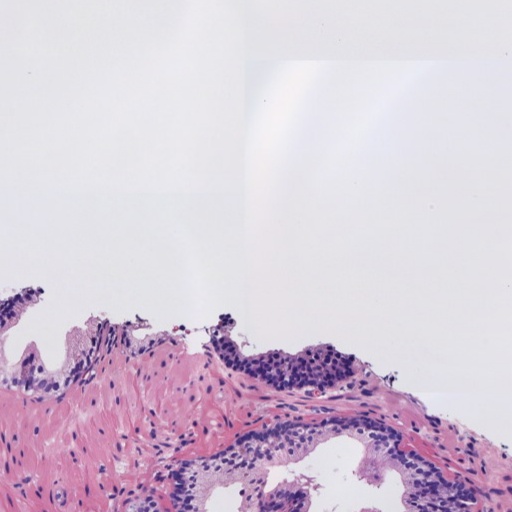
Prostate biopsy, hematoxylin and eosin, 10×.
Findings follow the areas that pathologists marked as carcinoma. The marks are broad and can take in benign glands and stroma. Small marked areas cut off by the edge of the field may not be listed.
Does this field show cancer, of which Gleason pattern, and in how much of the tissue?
Benign prostatic tissue; no carcinoma.